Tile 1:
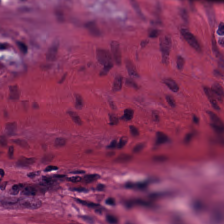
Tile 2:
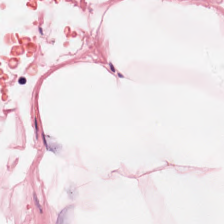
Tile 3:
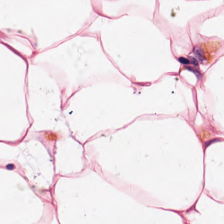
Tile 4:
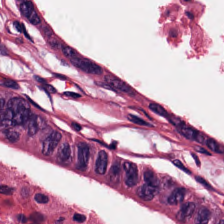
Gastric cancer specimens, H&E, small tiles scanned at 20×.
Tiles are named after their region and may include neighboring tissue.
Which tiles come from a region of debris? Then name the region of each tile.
None of them.
Tile 1: smooth muscle.
Tile 2: adipose tissue.
Tile 3: adipose tissue.
Tile 4: tumor epithelium.